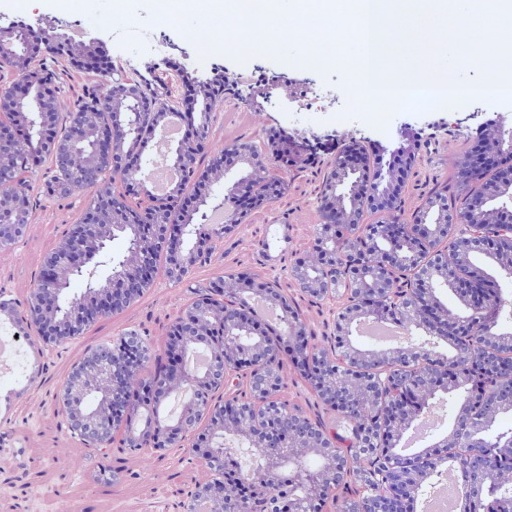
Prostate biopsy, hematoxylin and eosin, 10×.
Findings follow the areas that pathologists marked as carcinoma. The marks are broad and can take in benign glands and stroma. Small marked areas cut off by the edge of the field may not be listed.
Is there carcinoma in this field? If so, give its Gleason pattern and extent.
Yes: adenocarcinoma, Gleason pattern 3.
Pattern 3 in nearly all of the tissue.